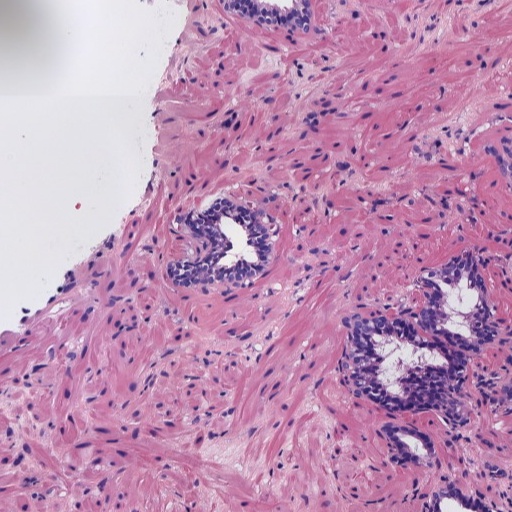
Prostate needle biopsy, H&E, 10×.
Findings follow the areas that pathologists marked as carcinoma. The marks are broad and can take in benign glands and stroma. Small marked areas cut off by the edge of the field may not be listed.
No carcinoma. Benign prostate.